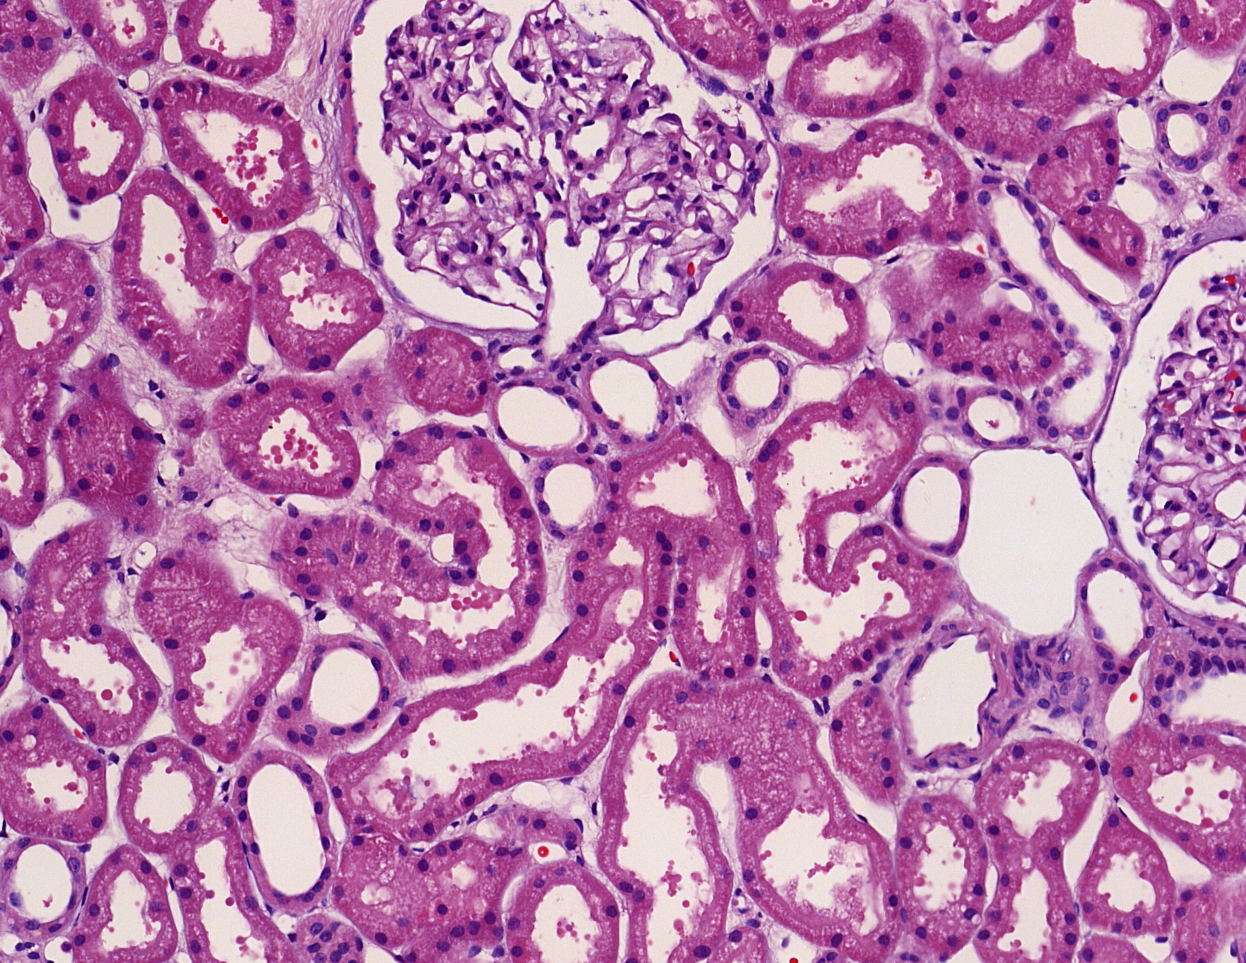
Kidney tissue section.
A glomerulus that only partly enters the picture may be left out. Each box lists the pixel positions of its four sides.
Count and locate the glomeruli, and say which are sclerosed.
2 glomeruli, none sclerotic.
Non-sclerosed:
- left=344, top=0, right=819, bottom=395 (cut by the edge)
- left=1090, top=193, right=1245, bottom=642 (cut by the edge)